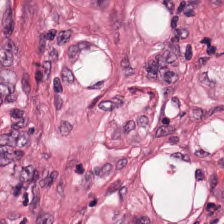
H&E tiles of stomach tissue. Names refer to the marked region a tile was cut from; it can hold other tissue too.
Tissue class: tumor epithelium.
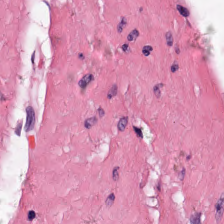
Tissue class: smooth muscle.
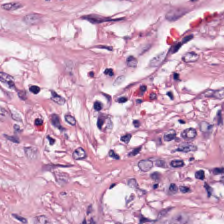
Tissue class: stroma.
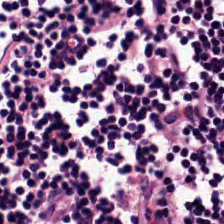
Tissue class: lymphocyte aggregate.
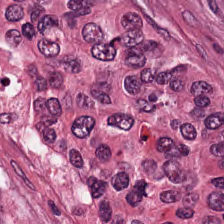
Tissue class: tumor epithelium.
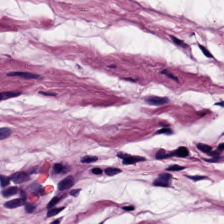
Tissue class: smooth muscle.
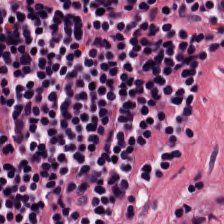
Tissue class: lymphocyte aggregate.
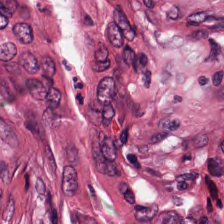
Tissue class: tumor epithelium.